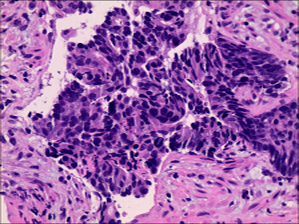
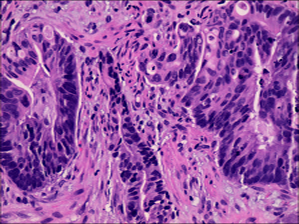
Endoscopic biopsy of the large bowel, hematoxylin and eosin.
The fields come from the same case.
Diagnosis: colorectal adenocarcinoma.